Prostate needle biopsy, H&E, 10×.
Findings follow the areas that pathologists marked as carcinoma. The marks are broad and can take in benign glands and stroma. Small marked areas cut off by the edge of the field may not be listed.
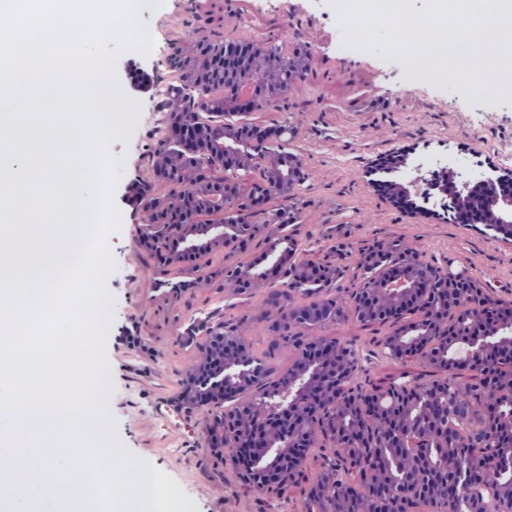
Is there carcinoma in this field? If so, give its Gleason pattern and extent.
Yes: prostatic adenocarcinoma, Gleason pattern 4.
Pattern 4 in about 80% of the tissue.
No cribriform glands.